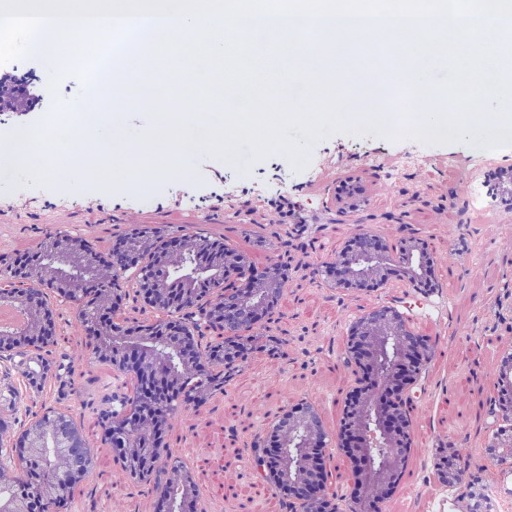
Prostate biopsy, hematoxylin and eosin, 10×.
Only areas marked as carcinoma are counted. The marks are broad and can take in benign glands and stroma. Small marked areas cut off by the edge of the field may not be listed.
Adenocarcinoma, Gleason pattern 3 in about 65% of the tissue.